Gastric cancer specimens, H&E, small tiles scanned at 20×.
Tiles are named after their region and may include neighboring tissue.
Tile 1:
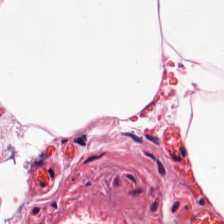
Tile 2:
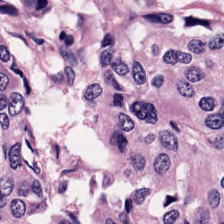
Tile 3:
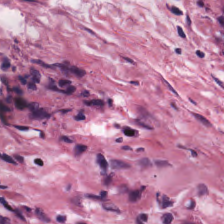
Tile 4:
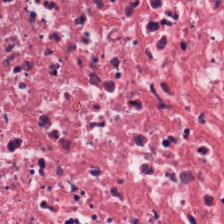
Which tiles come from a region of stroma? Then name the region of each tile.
Tile 3.
Tile 1: adipose tissue.
Tile 2: tumor epithelium.
Tile 3: stroma.
Tile 4: debris.